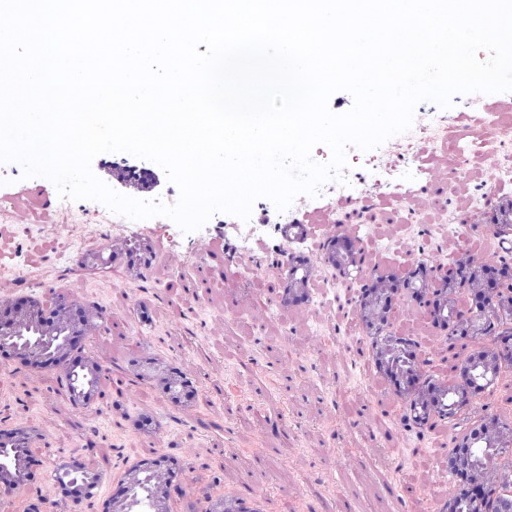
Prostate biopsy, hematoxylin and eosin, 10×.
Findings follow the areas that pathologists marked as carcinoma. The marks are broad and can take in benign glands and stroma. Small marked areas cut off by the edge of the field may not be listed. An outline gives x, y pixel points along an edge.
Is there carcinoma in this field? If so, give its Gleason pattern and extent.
Yes: prostatic adenocarcinoma, Gleason pattern 3.
Pattern 3 in about 60% of the tissue.
Pattern 3:
(0, 277) (0, 511) (271, 511) (203, 462) (208, 383) (157, 320) (148, 237) (90, 227)
(270, 207) (252, 227) (254, 287) (288, 321) (327, 306) (373, 403) (434, 456) (434, 487) (413, 511) (511, 511) (511, 193) (466, 202) (480, 248) (431, 254) (307, 201) (286, 220)